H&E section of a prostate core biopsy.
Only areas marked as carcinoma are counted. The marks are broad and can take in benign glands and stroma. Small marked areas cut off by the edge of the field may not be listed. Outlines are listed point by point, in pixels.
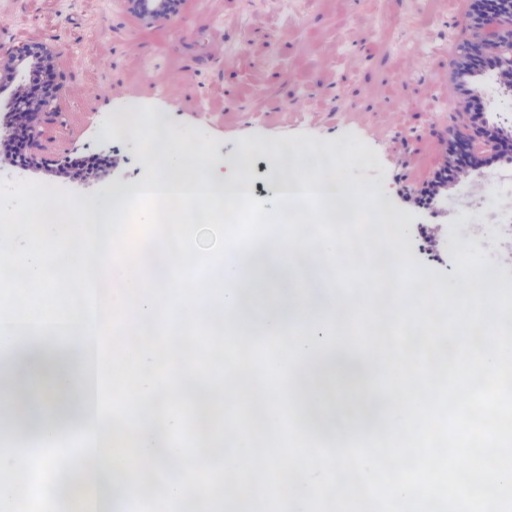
Benign prostatic tissue; no carcinoma.